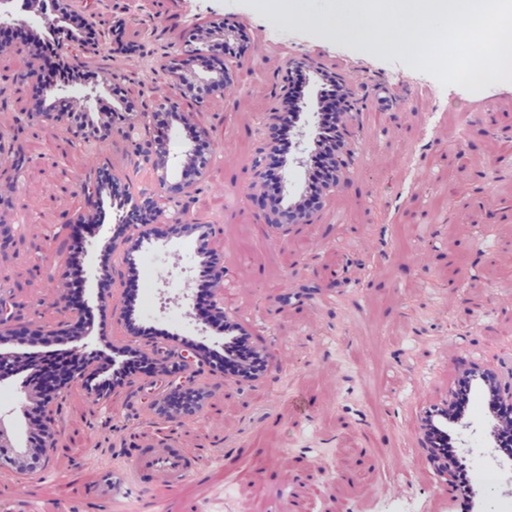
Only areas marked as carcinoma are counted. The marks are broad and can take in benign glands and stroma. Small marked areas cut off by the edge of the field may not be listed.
Prostate needle biopsy, H&E, 10×.
Benign prostatic tissue; no carcinoma.